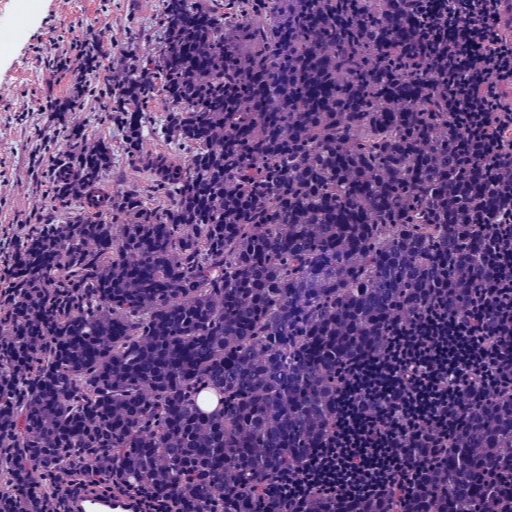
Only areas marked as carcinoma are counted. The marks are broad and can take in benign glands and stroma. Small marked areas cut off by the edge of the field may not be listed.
Prostate needle biopsy, H&E, 10×.
Prostatic adenocarcinoma, Gleason pattern 5 in about 85% of the tissue.